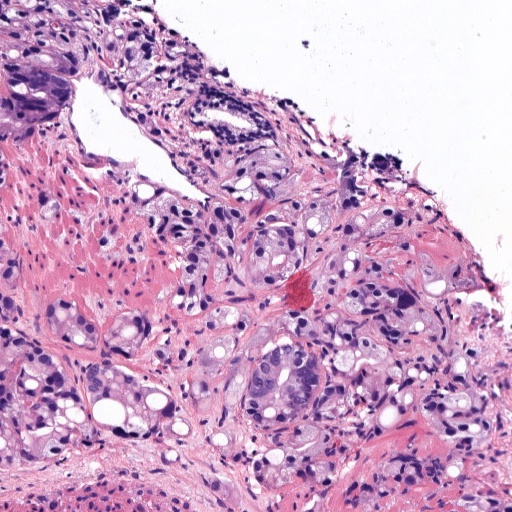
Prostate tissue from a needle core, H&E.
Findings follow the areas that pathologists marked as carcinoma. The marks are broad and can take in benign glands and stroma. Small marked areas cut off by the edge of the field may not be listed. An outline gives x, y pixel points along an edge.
Prostatic adenocarcinoma, Gleason pattern 4 in about 10% of the tissue.
Pattern 4:
(0, 289) (0, 471) (40, 467) (69, 448) (84, 455) (100, 431) (150, 443) (166, 468) (178, 466) (162, 437) (176, 403) (151, 379) (132, 378) (97, 355) (100, 332) (83, 303) (43, 300) (36, 314) (40, 341) (26, 331) (19, 301)